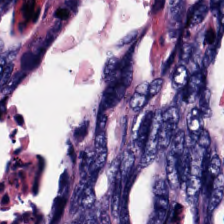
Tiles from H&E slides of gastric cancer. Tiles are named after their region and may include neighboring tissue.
Tumor epithelium.
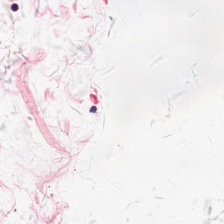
Mucin.
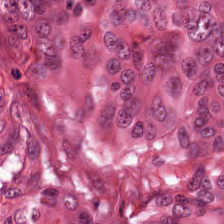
Tumor epithelium.
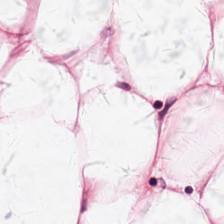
Adipose tissue.